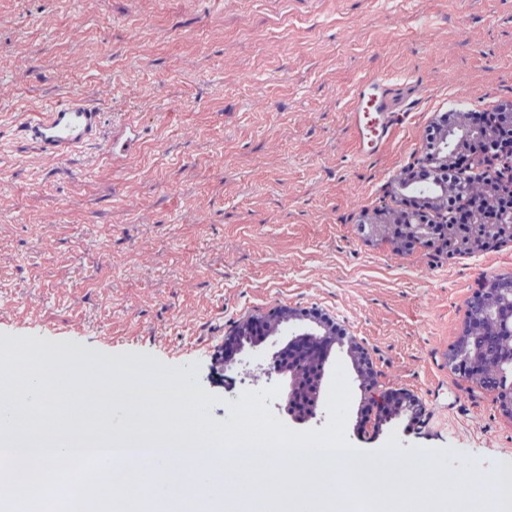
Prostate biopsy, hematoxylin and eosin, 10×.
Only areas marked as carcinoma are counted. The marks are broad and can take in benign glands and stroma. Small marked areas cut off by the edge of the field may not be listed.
Adenocarcinoma, Gleason pattern 4 in about 15% of the tissue.